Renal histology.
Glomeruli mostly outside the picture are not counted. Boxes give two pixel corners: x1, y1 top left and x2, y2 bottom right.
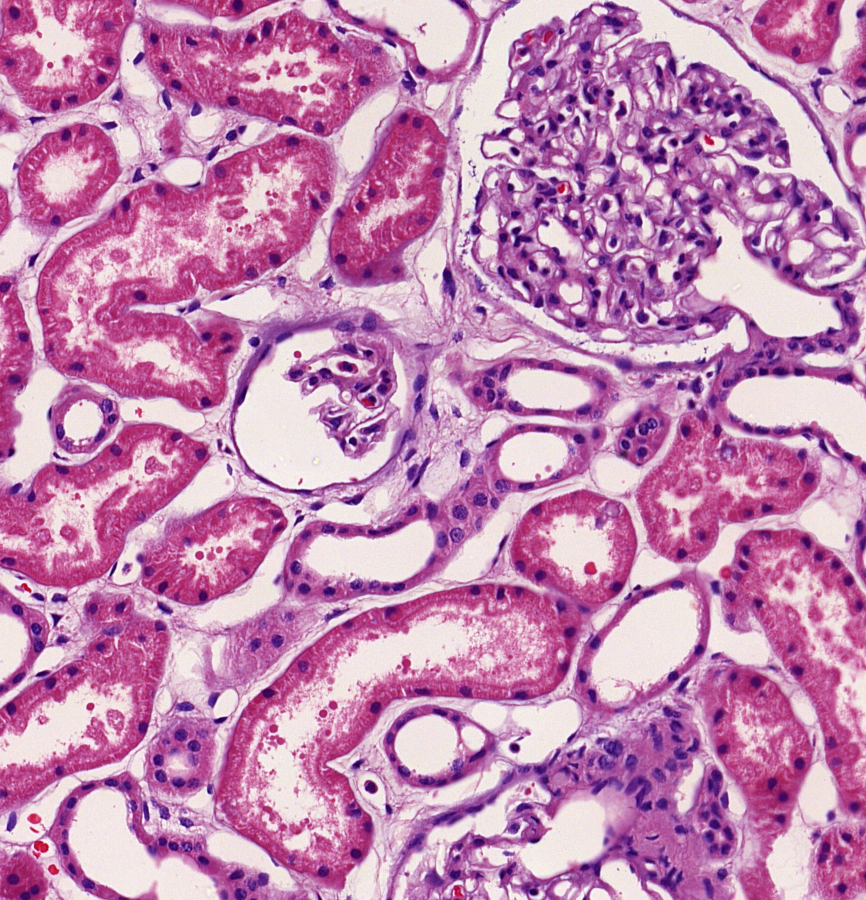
Normal glomerulus: x1=203 y1=309 x2=423 y2=522
Normal glomerulus: x1=396 y1=757 x2=719 y2=899 (cut by the edge)
Normal glomerulus: x1=437 y1=0 x2=865 y2=393 (cut by the edge)
3 glomeruli, none sclerosed.